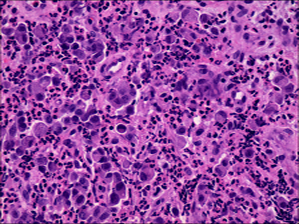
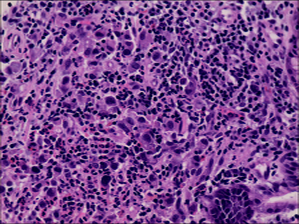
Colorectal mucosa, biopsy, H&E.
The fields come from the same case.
Diagnosis: adenocarcinoma.